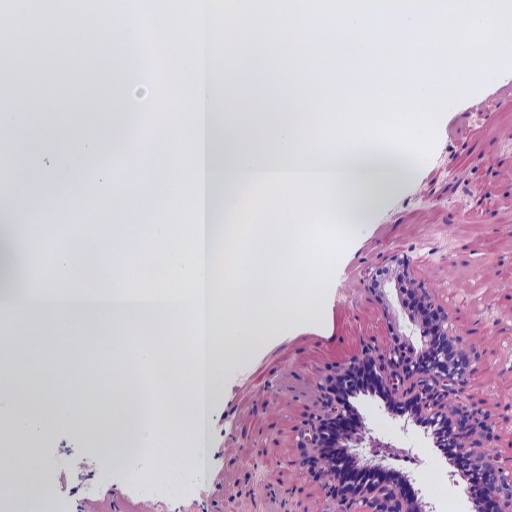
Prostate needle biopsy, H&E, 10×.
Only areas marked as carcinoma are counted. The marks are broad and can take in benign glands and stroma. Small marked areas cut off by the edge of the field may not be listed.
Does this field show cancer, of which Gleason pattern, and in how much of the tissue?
Benign prostatic tissue; no carcinoma.